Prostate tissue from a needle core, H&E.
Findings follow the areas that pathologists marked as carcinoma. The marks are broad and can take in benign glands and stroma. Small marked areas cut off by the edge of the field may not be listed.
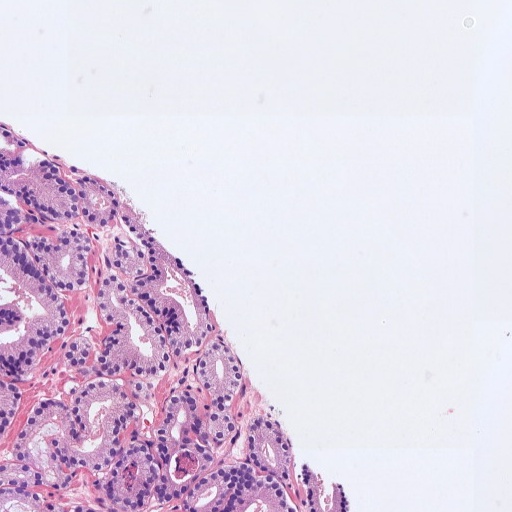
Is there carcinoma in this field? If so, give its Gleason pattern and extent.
Yes: adenocarcinoma of the prostate, Gleason pattern 3.
Pattern 3 in nearly all of the tissue.